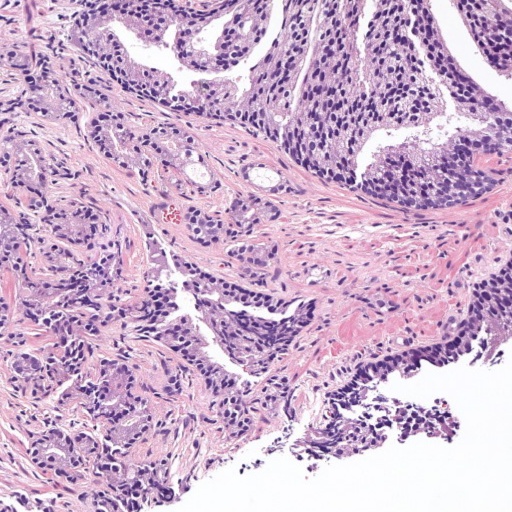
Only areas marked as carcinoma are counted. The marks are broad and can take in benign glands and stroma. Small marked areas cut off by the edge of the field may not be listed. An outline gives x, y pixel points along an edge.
Prostate biopsy, hematoxylin and eosin, 10×.
Diagnosis: adenocarcinoma
Gleason pattern 4: about 30% of the tissue
Pattern 4:
0,22 0,498 22,483 87,495 130,471 165,425 134,365 128,298 109,262 113,194 143,197 204,251 276,239 291,207 231,182 213,131 120,111 59,35